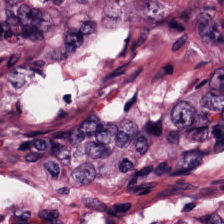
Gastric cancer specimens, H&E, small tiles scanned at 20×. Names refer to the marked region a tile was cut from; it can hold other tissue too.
Tumor epithelium.
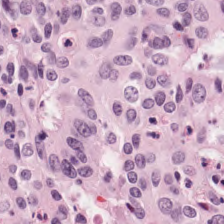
Tumor epithelium.
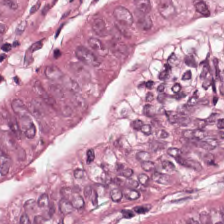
Tumor epithelium.
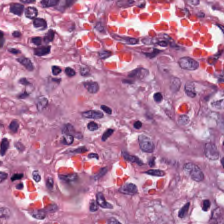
Stroma.
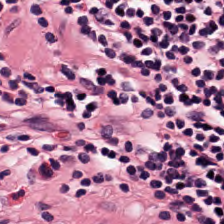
Lymphocyte aggregate.
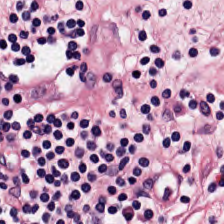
Lymphocyte aggregate.
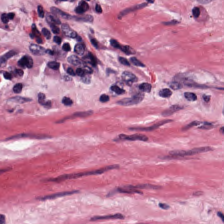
Smooth muscle.
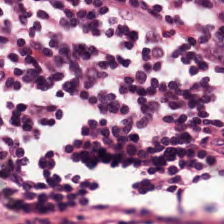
Lymphocyte aggregate.